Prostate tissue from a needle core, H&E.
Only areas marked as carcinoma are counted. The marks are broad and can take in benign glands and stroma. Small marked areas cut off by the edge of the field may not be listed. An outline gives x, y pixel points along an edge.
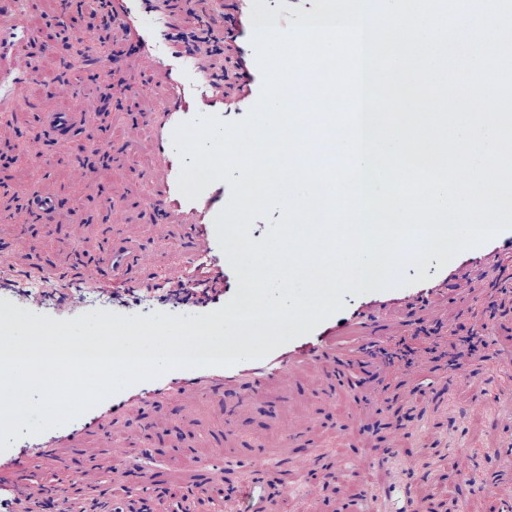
No carcinoma. Benign prostate.